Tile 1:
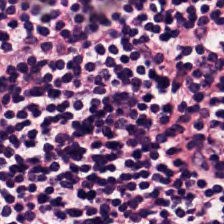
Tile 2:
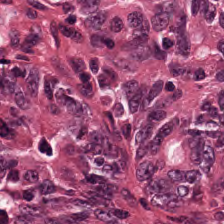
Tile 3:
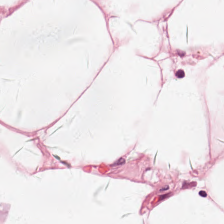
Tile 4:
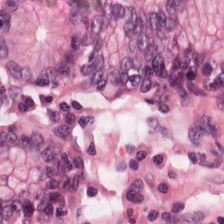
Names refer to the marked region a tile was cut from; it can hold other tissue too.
H&E tiles of stomach tissue.
Tile 1: lymphocyte aggregate.
Tile 2: tumor epithelium.
Tile 3: adipose tissue.
Tile 4: normal mucosa.